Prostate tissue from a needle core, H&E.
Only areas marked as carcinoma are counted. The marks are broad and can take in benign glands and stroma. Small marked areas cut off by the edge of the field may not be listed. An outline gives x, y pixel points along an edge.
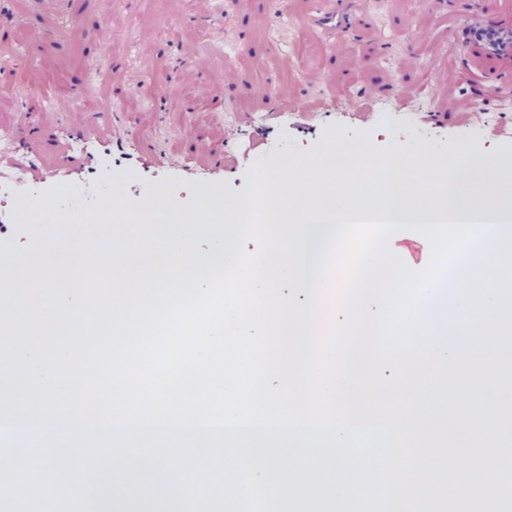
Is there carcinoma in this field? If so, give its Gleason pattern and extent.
No carcinoma. Benign prostate.